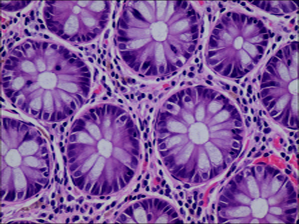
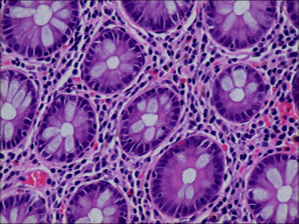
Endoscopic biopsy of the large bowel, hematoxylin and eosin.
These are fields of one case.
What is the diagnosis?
Bland colorectal crypts without dysplasia.